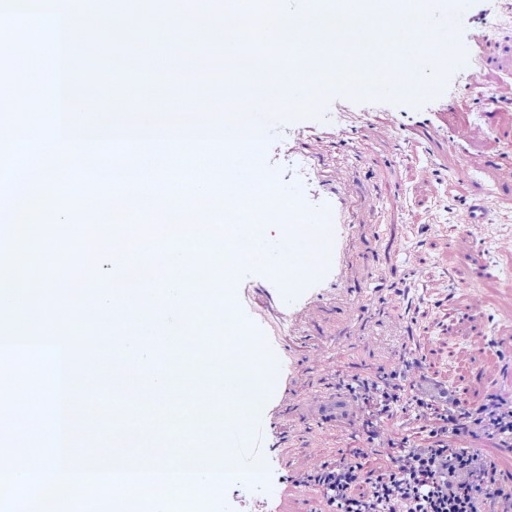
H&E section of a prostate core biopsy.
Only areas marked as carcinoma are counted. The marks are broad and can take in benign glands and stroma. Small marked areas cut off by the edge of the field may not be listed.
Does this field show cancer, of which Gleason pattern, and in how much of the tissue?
No carcinoma. Benign prostate.